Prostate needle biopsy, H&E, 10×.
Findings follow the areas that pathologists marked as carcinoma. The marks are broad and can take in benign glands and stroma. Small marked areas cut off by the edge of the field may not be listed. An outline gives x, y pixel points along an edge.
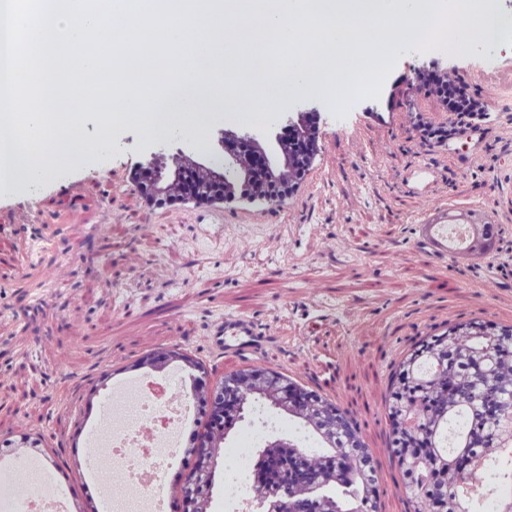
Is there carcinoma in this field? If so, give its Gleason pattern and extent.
Yes: adenocarcinoma, Gleason patterns 4 and 3.
Pattern 4 in about 35% and pattern 3 in under 5% of the tissue.
There is a cribriform component.
Pattern 4:
(0, 435) (0, 481) (20, 511) (214, 511) (235, 428) (263, 429) (247, 494) (230, 511) (378, 511) (379, 503) (381, 511) (369, 441) (349, 415) (267, 369) (233, 374) (213, 391) (212, 362) (191, 349) (152, 349) (93, 381) (64, 453) (35, 430)
(491, 316) (437, 327) (389, 378) (393, 454) (418, 511) (485, 511) (498, 496) (487, 466) (500, 467) (499, 511) (511, 511) (511, 326)
Pattern 3:
(416, 219) (414, 240) (421, 250) (468, 266) (495, 259) (511, 269) (511, 253) (504, 249) (498, 223) (482, 200) (452, 195)